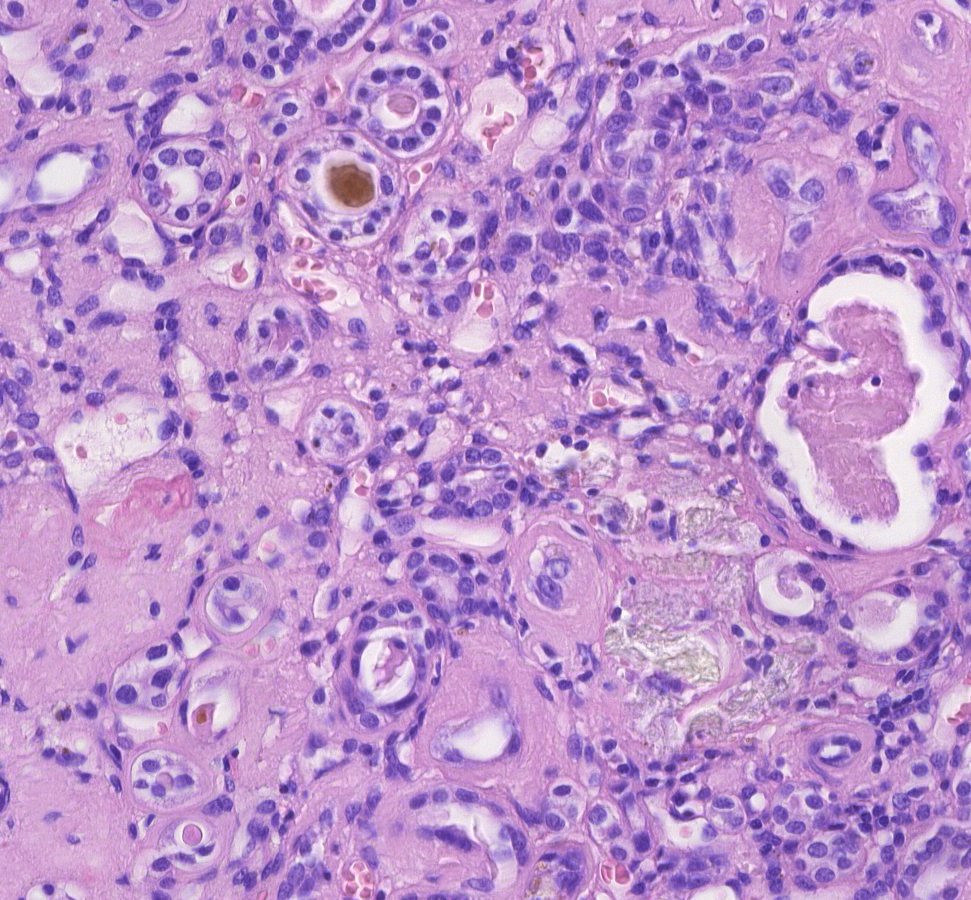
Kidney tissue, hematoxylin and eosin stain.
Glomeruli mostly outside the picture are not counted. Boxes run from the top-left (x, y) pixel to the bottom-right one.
This field holds no glomerulus.